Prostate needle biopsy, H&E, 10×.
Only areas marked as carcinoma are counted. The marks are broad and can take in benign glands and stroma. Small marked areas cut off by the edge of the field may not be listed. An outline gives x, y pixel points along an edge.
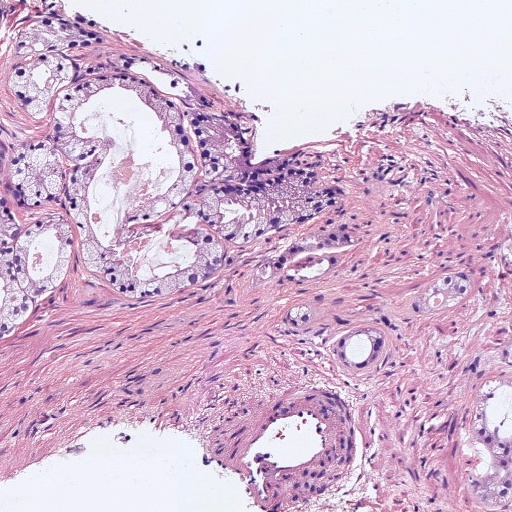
Adenocarcinoma, Gleason pattern 3 in about 25% of the tissue.
Pattern 3:
67,5 24,21 0,101 21,137 0,181 0,350 30,340 63,293 152,309 223,293 243,277 220,229 210,168 171,92 127,65 87,68 97,39